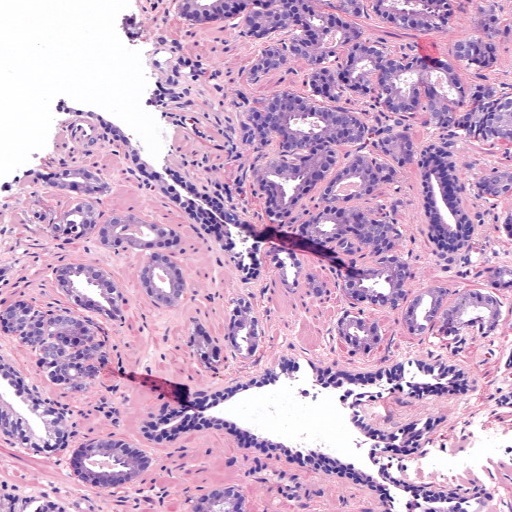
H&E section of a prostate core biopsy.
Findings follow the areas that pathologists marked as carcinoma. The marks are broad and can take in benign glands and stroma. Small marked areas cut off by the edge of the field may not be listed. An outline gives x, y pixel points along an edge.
Diagnosis: adenocarcinoma
Gleason pattern 4: about 15% of the tissue
Gleason pattern 3: about 15% of the tissue
Pattern 4:
2,303 0,323 14,339 32,347 32,355 35,357 33,367 44,380 66,387 73,380 98,378 101,368 92,359 106,348 109,336 99,336 84,317 68,313 50,314 23,296 15,295
173,17 180,26 238,16 237,28 245,37 293,34 268,44 249,60 244,72 248,84 268,79 299,59 314,66 306,88 273,94 266,106 250,102 244,106 262,150 251,166 251,180 264,215 275,224 295,217 307,204 292,213 332,173 342,156 341,144 367,141 381,156 408,163 416,149 409,132 371,128 387,112 424,110 436,126 465,129 485,142 511,140 511,94 476,80 499,59 495,41 511,32 509,24 501,23 494,5 473,8 463,33 447,46 442,58 417,58 403,66 368,43 362,30 345,19 365,13 363,0 180,0
Pattern 3:
28,172 34,183 55,191 69,201 70,206 65,211 48,218 47,224 52,231 67,240 85,240 88,243 84,265 56,267 52,272 53,285 72,307 102,321 125,320 129,307 108,279 107,262 111,256 138,250 148,253 142,272 142,293 147,303 157,308 173,308 186,297 199,297 186,283 183,272 172,256 182,241 176,227 157,216 128,208 106,213 95,212 97,204 113,191 109,178 95,169 80,165
72,444 69,471 77,487 86,494 128,490 158,501 173,511 249,511 235,486 202,487 164,469 122,440 88,436
208,300 218,314 228,340 234,345 236,351 239,354 254,355 254,360 258,354 255,356 252,354 259,352 259,349 263,346 264,333 261,329 261,319 253,305 245,298 239,298 234,304 233,302 215,303
343,156 318,187 318,207 303,221 301,230 314,244 333,244 352,236 362,246 362,261 344,279 346,309 338,322 344,347 354,355 373,356 380,355 378,350 399,333 418,336 437,325 448,336 476,329 480,340 511,329 511,201 503,216 502,253 477,283 455,290 440,286 415,296 409,290 416,277 415,267 392,256 402,239 401,226 392,219 349,208 393,182 397,174 357,150